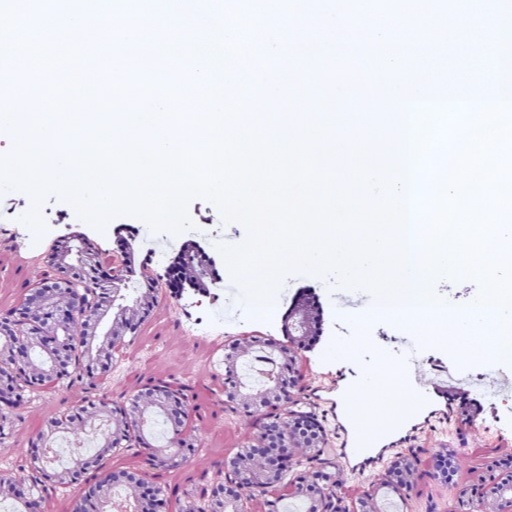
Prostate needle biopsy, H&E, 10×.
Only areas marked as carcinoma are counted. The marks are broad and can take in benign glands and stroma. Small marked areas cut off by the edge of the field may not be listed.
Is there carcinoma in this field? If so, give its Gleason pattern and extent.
Yes: prostatic adenocarcinoma, Gleason pattern 4.
Pattern 4 in about 10% of the tissue.
Cribriform pattern: absent.